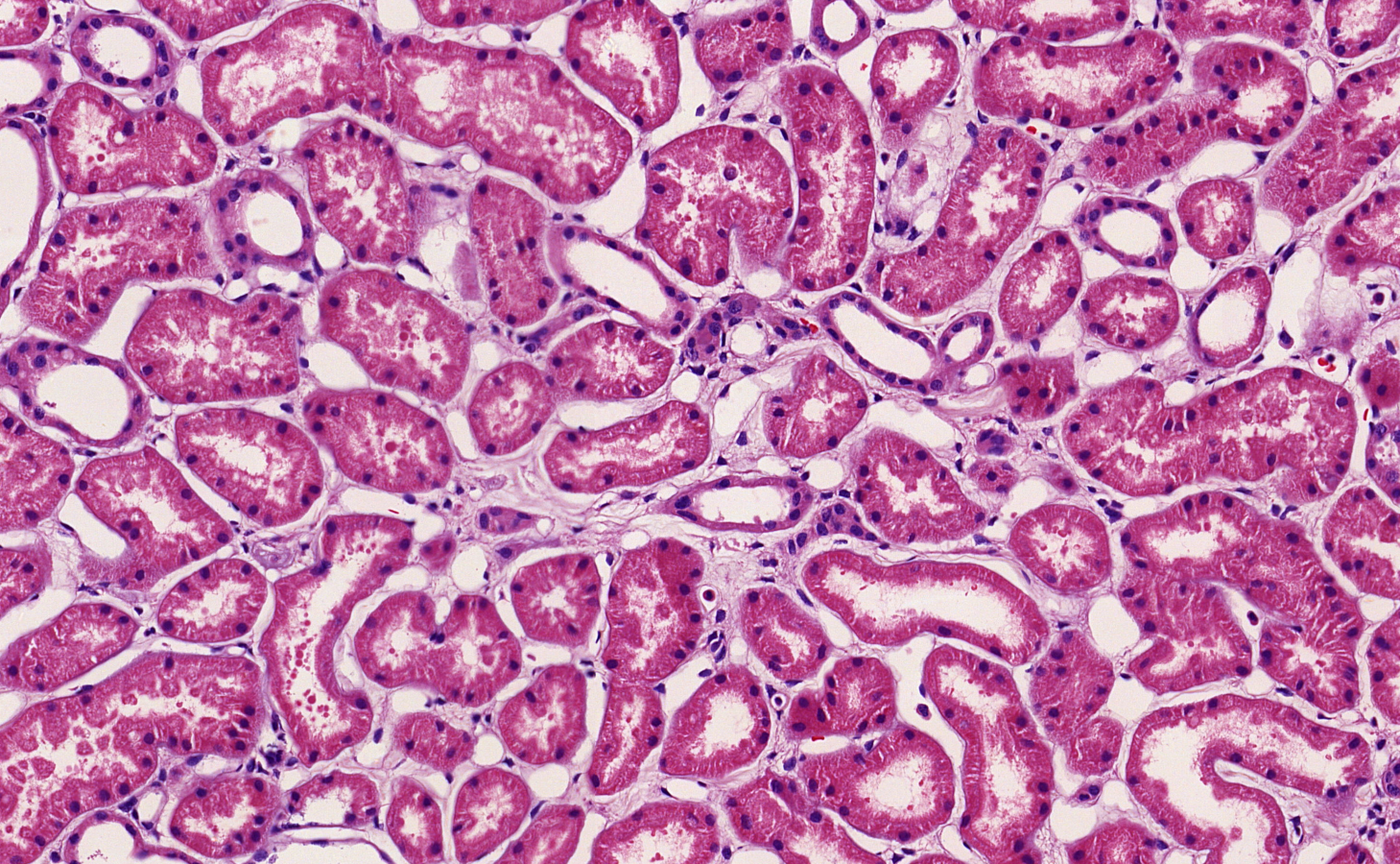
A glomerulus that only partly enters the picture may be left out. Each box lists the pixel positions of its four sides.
Renal histology.
No whole glomerulus in this field.